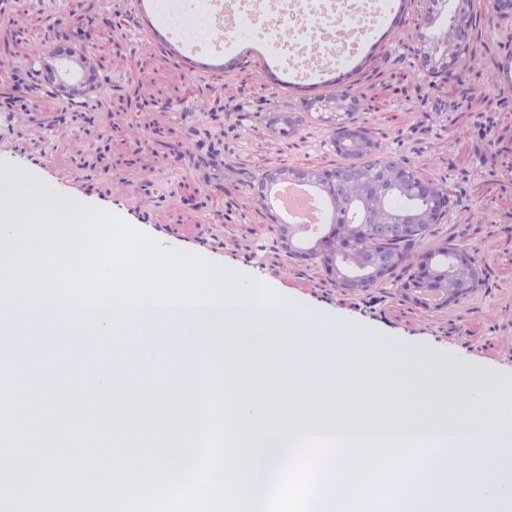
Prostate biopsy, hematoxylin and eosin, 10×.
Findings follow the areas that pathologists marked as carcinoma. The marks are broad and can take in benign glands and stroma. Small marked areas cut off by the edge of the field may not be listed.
Prostatic adenocarcinoma, Gleason pattern 3 in about 25% and pattern 4 in about 20% of the tissue.